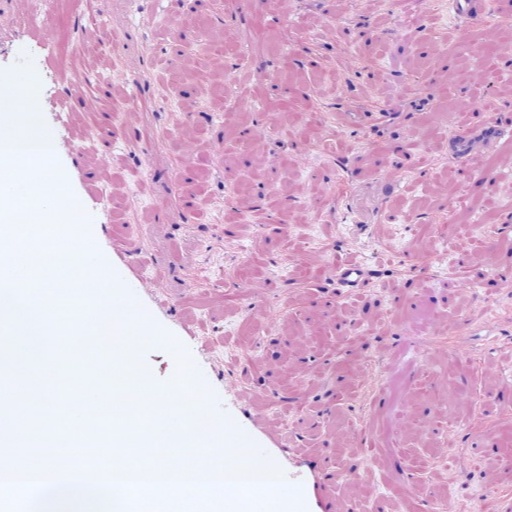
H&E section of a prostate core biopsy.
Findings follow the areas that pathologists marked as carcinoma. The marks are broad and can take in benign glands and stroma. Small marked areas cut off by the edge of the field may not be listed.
Benign prostatic tissue; no carcinoma.